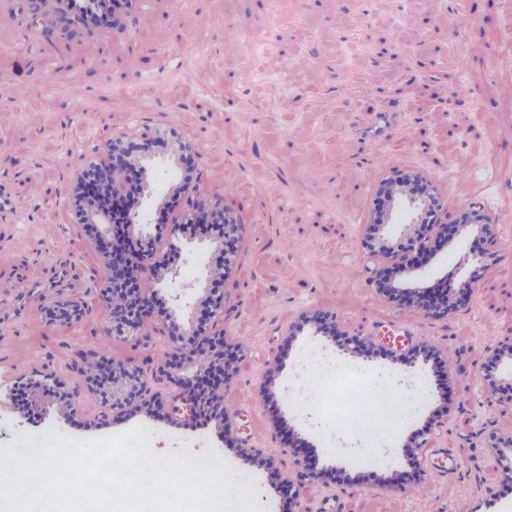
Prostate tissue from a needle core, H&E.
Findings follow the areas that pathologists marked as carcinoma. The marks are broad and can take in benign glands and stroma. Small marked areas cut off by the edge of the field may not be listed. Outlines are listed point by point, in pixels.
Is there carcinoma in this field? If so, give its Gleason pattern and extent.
Benign prostatic tissue; no carcinoma.